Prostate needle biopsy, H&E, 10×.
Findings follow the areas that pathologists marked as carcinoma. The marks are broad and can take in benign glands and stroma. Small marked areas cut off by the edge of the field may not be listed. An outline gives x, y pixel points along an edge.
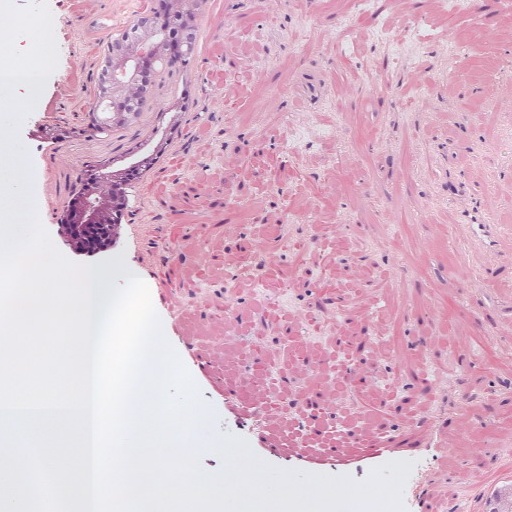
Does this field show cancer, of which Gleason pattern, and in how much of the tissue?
Yes: adenocarcinoma, Gleason patterns 4 and 3.
Pattern 4 in about 5% and pattern 3 in under 5% of the tissue.
No cribriform glands.
Pattern 4:
208,0 159,0 148,13 131,20 110,38 97,77 96,95 83,117 69,122 42,122 35,129 35,136 56,142 108,140 131,127 141,117 151,79 163,73 167,56 173,55 179,68 189,64 198,33 194,13
Pattern 3:
189,72 184,74 183,92 163,111 147,138 129,151 90,168 63,211 61,237 79,254 95,255 117,240 127,204 122,187 151,169 183,124 191,103